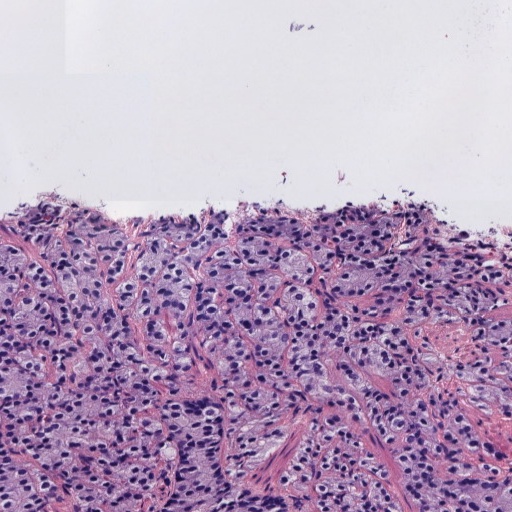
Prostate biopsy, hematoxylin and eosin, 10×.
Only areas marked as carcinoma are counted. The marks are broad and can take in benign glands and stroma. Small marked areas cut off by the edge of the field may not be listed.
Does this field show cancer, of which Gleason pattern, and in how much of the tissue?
Yes: prostatic adenocarcinoma, Gleason pattern 5.
Pattern 5 in nearly all of the tissue.